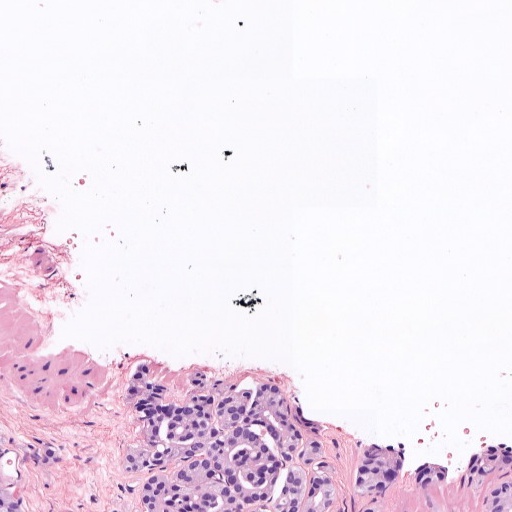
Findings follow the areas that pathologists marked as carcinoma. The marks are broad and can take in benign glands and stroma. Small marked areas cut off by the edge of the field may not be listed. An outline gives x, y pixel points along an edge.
Prostate needle biopsy, H&E, 10×.
Diagnosis: prostatic adenocarcinoma
Gleason pattern 4: about 40% of the tissue
Pattern 4:
0,426 0,511 25,511 19,494 20,478 16,471 13,444 10,436
132,365 127,389 145,445 122,447 116,472 123,479 144,480 141,511 336,509 341,476 326,442 299,434 282,389 263,383 252,391 236,390 190,371 183,378 184,403 165,406 164,383 148,380 146,361